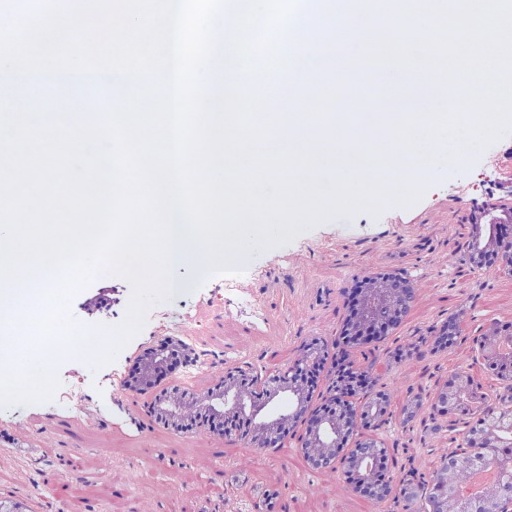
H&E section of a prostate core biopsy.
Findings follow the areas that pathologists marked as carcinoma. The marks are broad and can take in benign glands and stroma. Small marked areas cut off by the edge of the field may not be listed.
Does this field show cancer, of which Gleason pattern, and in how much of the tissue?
Yes: prostatic adenocarcinoma, Gleason pattern 3.
Pattern 3 in about 50% of the tissue.